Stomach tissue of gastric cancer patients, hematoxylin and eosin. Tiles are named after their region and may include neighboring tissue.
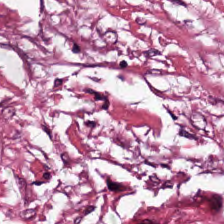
Tissue type: debris.
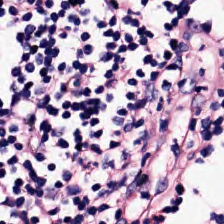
Tissue type: lymphocyte aggregate.
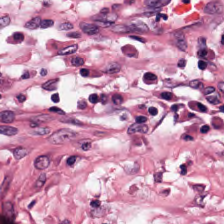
Tissue type: stroma.
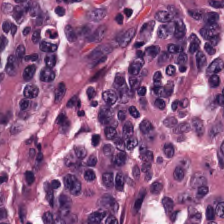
Tissue type: tumor epithelium.
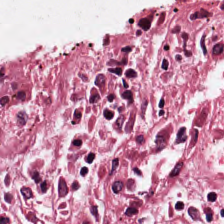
Tissue type: debris.
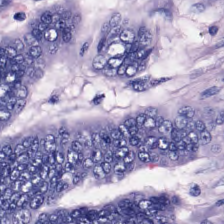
Tissue type: tumor epithelium.
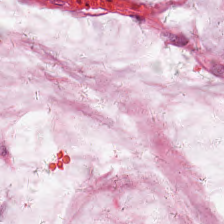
Tissue type: mucus.
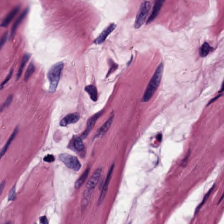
Tissue type: muscle.